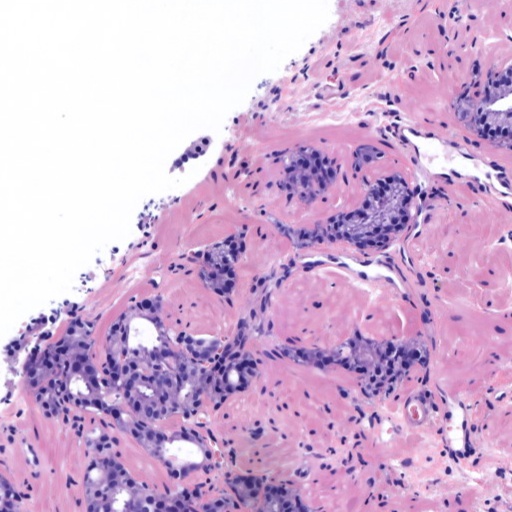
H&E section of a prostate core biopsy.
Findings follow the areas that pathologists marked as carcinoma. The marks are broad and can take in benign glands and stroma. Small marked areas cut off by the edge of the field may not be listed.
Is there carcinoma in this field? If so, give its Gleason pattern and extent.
Yes: adenocarcinoma, Gleason pattern 4.
Pattern 4 in about 35% of the tissue.